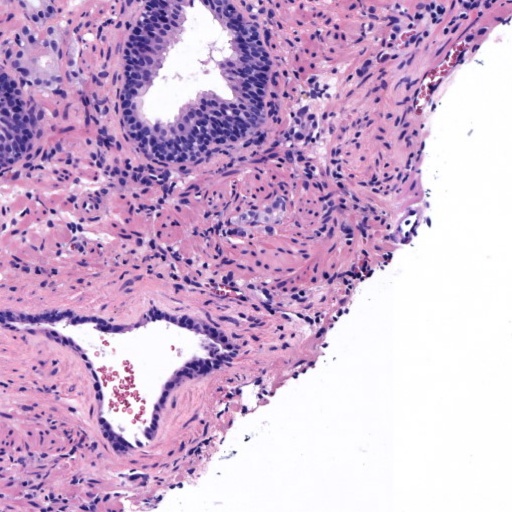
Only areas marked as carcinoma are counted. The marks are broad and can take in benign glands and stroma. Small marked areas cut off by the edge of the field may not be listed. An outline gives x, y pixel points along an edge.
Prostate needle biopsy, H&E, 10×.
Diagnosis: adenocarcinoma of the prostate
Gleason pattern 4: under 5% of the tissue
No cribriform glands.
Pattern 4:
10,0 24,23 9,35 3,48 5,66 16,77 44,93 58,95 70,77 80,70 83,60 81,39 73,33 66,35 58,28 59,14 53,21 50,20 52,6 58,10 52,0